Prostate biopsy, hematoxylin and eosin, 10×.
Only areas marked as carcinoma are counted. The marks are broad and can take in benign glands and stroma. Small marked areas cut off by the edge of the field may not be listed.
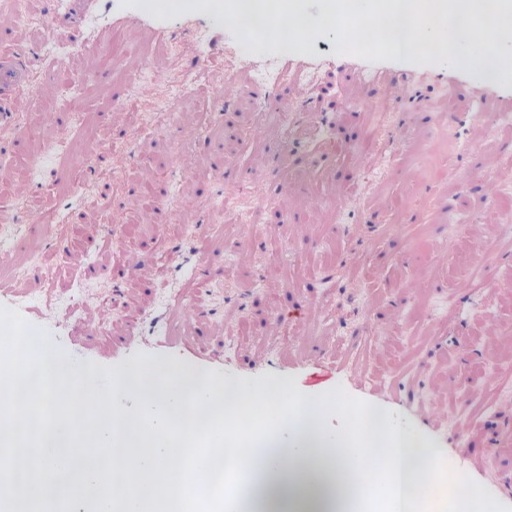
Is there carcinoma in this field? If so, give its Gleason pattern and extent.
No carcinoma. Benign prostate.